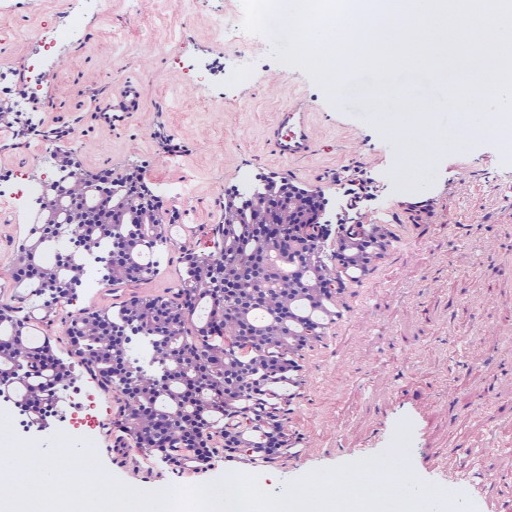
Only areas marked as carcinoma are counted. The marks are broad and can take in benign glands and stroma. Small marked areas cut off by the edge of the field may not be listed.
Prostate needle biopsy, H&E, 10×.
Diagnosis: adenocarcinoma
Gleason pattern 4: about 60% of the tissue
There is a cribriform component.